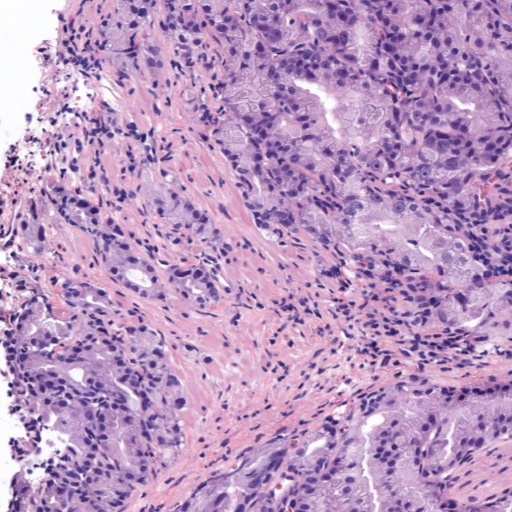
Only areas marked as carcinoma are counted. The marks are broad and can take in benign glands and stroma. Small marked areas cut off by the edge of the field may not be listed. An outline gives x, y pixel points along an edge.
H&E section of a prostate core biopsy.
Adenocarcinoma, Gleason pattern 4 in nearly all of the tissue.
Pattern 4:
81,0 2,228 12,511 511,511 511,0